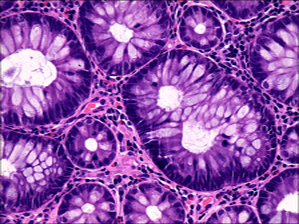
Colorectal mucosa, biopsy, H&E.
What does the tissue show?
Low-grade dysplasia (intraepithelial neoplasia).